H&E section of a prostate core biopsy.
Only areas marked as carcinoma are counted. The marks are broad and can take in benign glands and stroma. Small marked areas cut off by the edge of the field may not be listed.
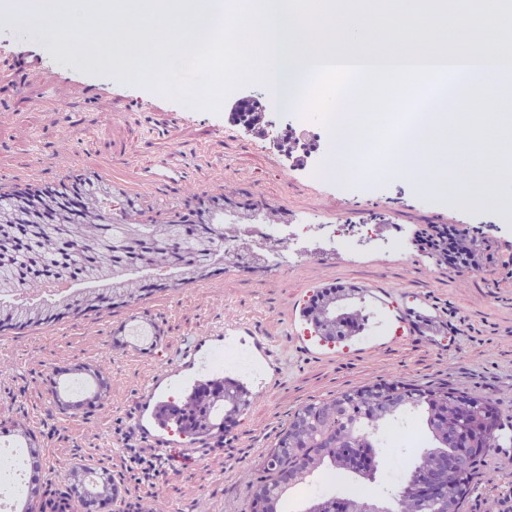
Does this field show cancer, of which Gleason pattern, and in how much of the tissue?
Yes: adenocarcinoma of the prostate, Gleason patterns 3 and 4.
Pattern 3 in about 25% and pattern 4 in about 10% of the tissue.